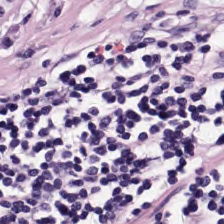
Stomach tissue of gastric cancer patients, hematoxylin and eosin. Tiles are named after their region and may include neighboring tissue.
Lymphocyte aggregate.